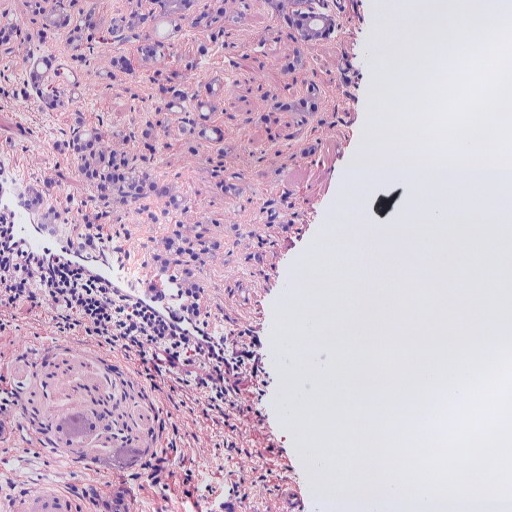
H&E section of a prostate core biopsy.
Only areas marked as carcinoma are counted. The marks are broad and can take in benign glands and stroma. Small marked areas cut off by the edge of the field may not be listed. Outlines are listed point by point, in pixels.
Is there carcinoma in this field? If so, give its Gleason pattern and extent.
Yes: prostatic adenocarcinoma, Gleason pattern 5.
Pattern 5 in about 55% of the tissue.
Pattern 5:
0,0 7,192 58,243 159,275 197,329 235,335 315,202 284,183 329,141 346,0